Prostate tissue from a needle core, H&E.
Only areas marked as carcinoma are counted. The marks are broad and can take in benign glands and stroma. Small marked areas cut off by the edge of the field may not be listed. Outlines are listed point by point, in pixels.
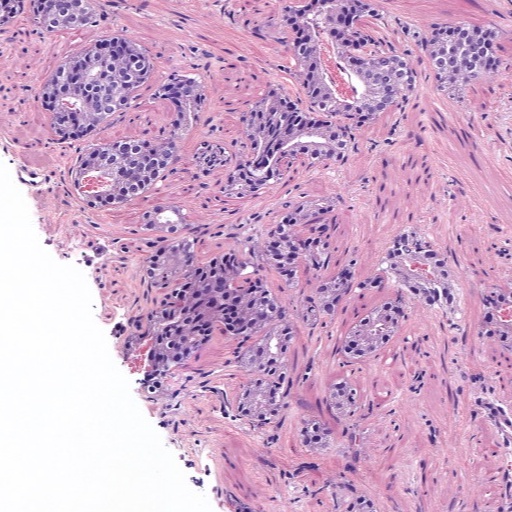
Prostatic adenocarcinoma, Gleason pattern 4 in about 60% and pattern 3 in under 5% of the tissue.
Pattern 4:
(0, 0) (0, 33) (58, 22) (78, 39) (33, 99) (71, 203) (148, 242) (143, 301) (117, 328) (136, 394) (247, 363) (227, 420) (285, 466) (237, 511) (389, 511) (366, 462) (372, 393) (411, 306) (387, 261) (350, 254) (343, 212) (306, 181) (368, 159) (421, 95) (493, 78) (495, 30) (384, 30) (371, 0)
Pattern 3:
(392, 229) (384, 245) (396, 284) (404, 288) (409, 297) (435, 309) (448, 328) (471, 322) (473, 308) (468, 290) (453, 273) (435, 232) (423, 223) (403, 224)